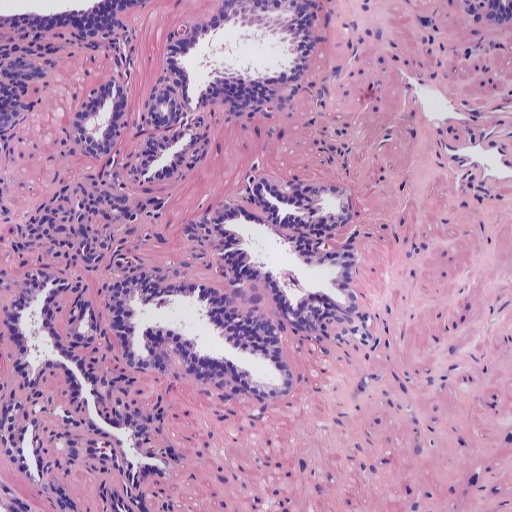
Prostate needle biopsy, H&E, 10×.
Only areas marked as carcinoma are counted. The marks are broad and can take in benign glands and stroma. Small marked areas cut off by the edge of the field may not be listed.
Benign prostatic tissue; no carcinoma.